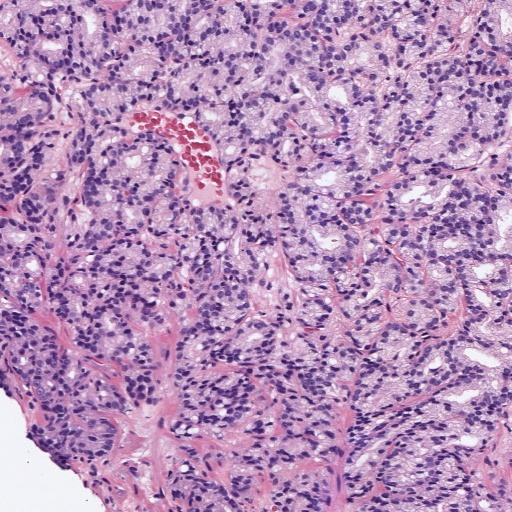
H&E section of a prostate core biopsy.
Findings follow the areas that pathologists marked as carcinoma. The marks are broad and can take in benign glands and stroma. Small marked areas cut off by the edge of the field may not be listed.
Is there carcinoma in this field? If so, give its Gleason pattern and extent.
Yes: adenocarcinoma, Gleason pattern 4.
Pattern 4 in nearly all of the tissue.